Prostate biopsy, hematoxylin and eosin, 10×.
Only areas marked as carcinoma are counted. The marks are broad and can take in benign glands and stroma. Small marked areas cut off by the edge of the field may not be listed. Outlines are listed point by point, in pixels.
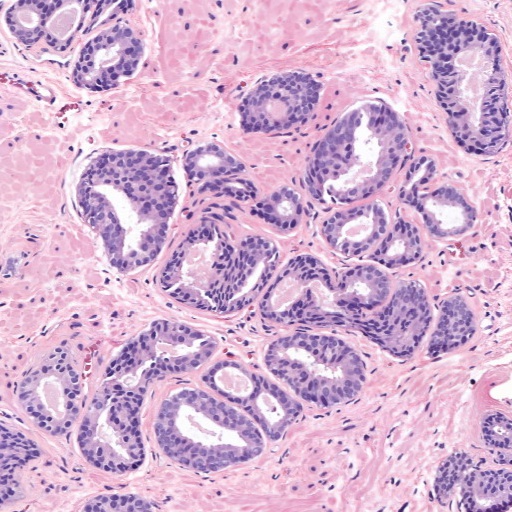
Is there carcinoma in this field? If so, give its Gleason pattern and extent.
Yes: adenocarcinoma, Gleason patterns 3 and 4.
Pattern 3 in about 45% and pattern 4 in under 5% of the tissue.
Pattern 3:
(482, 24) (424, 0) (411, 10) (407, 48) (445, 122) (426, 148) (410, 145) (381, 97) (317, 122) (325, 91) (301, 68) (252, 78) (236, 92) (228, 143) (202, 141) (176, 156) (104, 147) (79, 165) (75, 215) (151, 316) (90, 387) (69, 362) (66, 335) (15, 384) (23, 416) (78, 444) (90, 479) (81, 511) (156, 511) (141, 489) (148, 461) (208, 472) (260, 455) (267, 443) (255, 422) (200, 388) (197, 374) (215, 353) (252, 361) (326, 414) (359, 405) (369, 387) (368, 363) (344, 344) (348, 337) (386, 358) (415, 353) (432, 316) (431, 286) (384, 269) (415, 266) (425, 244) (471, 235) (478, 223) (459, 188) (426, 184) (438, 169) (505, 143) (498, 50)
Pattern 4:
(6, 31) (25, 48) (35, 48) (40, 41) (54, 54) (70, 54) (83, 37) (97, 0) (14, 0) (4, 7)
(203, 370) (200, 381) (205, 388) (212, 389) (231, 405) (231, 402) (234, 406) (244, 408) (250, 414) (251, 420) (260, 426) (265, 437) (273, 442) (280, 442) (304, 415) (304, 406) (248, 363) (251, 362) (241, 361) (238, 357) (222, 358)